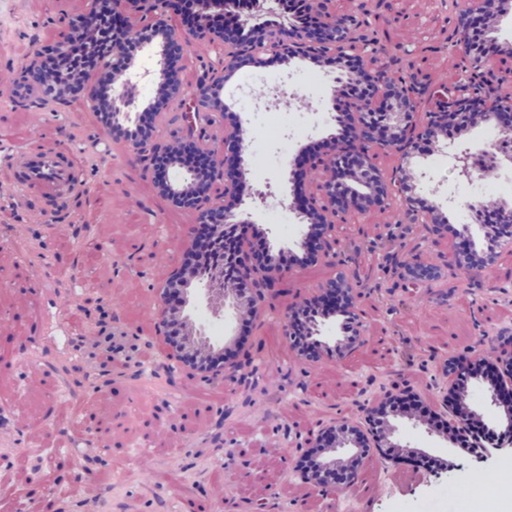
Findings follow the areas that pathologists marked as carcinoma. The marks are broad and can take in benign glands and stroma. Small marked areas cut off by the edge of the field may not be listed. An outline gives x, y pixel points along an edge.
H&E section of a prostate core biopsy.
Benign prostatic tissue; no carcinoma.